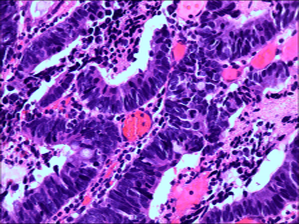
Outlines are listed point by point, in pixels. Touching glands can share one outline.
Colorectal biopsy, H&E, 400×.
Diagnosis: adenocarcinoma.
Tumor:
(14, 0) (0, 0) (0, 64) (8, 48) (16, 40) (16, 22) (19, 16)
(99, 0) (86, 0) (68, 17) (61, 18) (43, 32) (33, 33) (31, 45) (23, 51) (20, 64) (12, 69) (14, 75) (7, 82) (9, 92) (0, 103) (0, 132) (39, 86) (31, 71) (78, 35) (88, 35) (93, 30) (93, 21) (103, 16)
(116, 125) (109, 120) (68, 118) (56, 112) (23, 122) (21, 133) (32, 141) (65, 143) (70, 149) (59, 173) (54, 167) (55, 171) (28, 197) (14, 202) (10, 210) (0, 210) (0, 223) (48, 223) (64, 200) (80, 193) (119, 146)
(71, 74) (64, 72) (58, 76) (55, 83) (36, 103) (36, 107) (45, 106) (54, 101) (58, 95) (69, 86)
(298, 0) (274, 0) (264, 17) (240, 28) (230, 24) (223, 29) (214, 19) (226, 13) (236, 15) (234, 3) (208, 0) (201, 24) (195, 28) (196, 37) (172, 73) (164, 101) (170, 124) (142, 149) (103, 201) (94, 202) (74, 223) (153, 223) (147, 209) (164, 171) (185, 153) (201, 149) (203, 154) (212, 154) (222, 144) (217, 137) (228, 117) (265, 87) (274, 86) (278, 76) (288, 74) (286, 65) (277, 61) (229, 93) (220, 107) (206, 97) (213, 89) (212, 74) (234, 58) (260, 49) (291, 20)
(166, 27) (155, 30) (150, 52) (153, 59) (149, 61) (147, 69) (140, 70) (119, 86) (112, 88) (107, 85) (98, 72) (96, 64) (87, 63) (81, 69) (85, 74) (79, 79) (76, 88) (81, 102) (98, 110) (118, 113) (132, 110) (158, 92) (167, 66) (165, 53) (170, 41)
(298, 135) (286, 147) (285, 162) (259, 191) (244, 191) (241, 197) (220, 204) (200, 218) (200, 223) (231, 223) (248, 213) (274, 218) (287, 202) (298, 200)